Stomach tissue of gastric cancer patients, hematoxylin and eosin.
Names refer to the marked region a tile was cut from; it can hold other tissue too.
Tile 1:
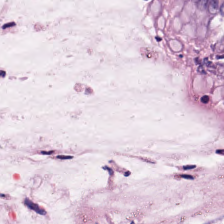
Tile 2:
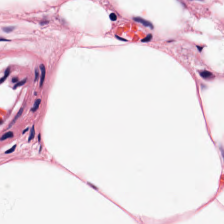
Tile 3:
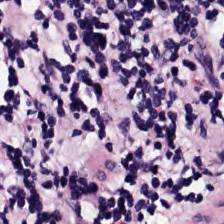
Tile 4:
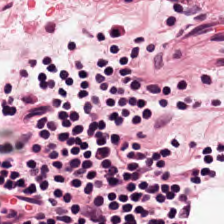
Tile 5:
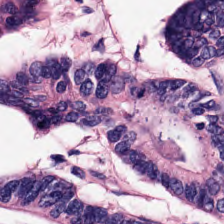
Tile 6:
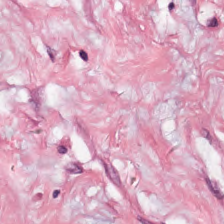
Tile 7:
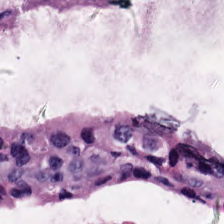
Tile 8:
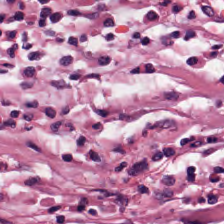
Tile 1: mucin.
Tile 2: adipose tissue.
Tile 3: lymphocyte aggregate.
Tile 4: lymphocyte aggregate.
Tile 5: tumor epithelium.
Tile 6: stroma.
Tile 7: mucin.
Tile 8: stroma.